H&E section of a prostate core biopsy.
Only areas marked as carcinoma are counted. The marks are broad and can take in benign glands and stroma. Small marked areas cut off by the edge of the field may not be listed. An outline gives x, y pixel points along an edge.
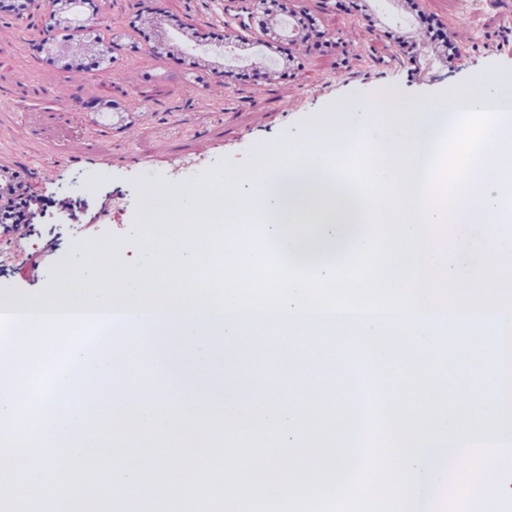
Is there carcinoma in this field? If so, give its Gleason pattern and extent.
Yes: adenocarcinoma, Gleason pattern 4.
Pattern 4 in about 50% of the tissue.
Cribriform pattern: absent.
Pattern 4:
0,160 0,242 9,242 23,233 25,216 38,195 34,173 20,164
0,0 1,29 51,37 51,80 111,80 125,58 135,57 126,80 89,107 85,123 102,142 120,142 140,131 132,98 153,66 292,83 308,76 310,60 349,50 355,60 391,74 439,70 448,79 463,58 428,11 409,0